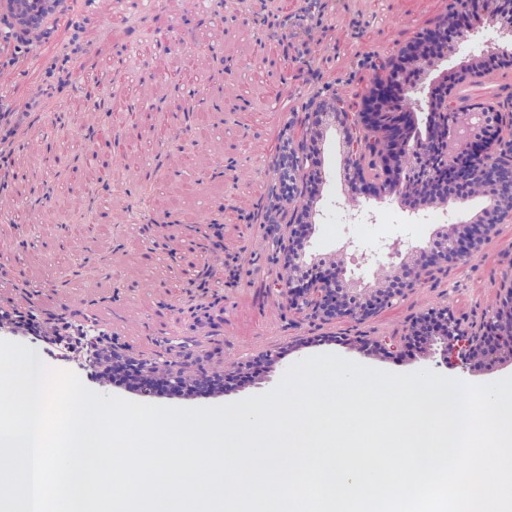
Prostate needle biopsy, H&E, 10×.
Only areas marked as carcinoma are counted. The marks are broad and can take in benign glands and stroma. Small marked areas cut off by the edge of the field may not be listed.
Benign prostatic tissue; no carcinoma.